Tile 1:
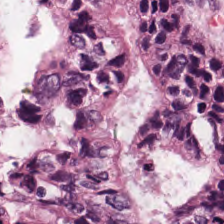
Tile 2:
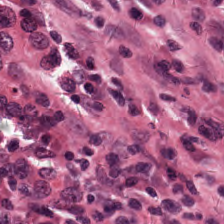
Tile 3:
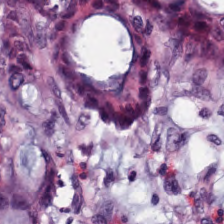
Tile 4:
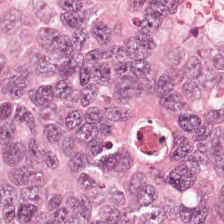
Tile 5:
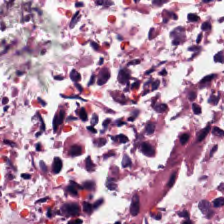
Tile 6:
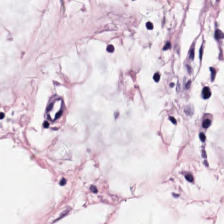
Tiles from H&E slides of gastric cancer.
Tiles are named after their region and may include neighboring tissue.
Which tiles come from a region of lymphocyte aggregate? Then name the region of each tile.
None of them.
Tile 1: tumor epithelium.
Tile 2: tumor epithelium.
Tile 3: tumor epithelium.
Tile 4: tumor epithelium.
Tile 5: debris.
Tile 6: mucus.